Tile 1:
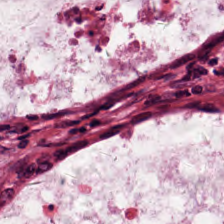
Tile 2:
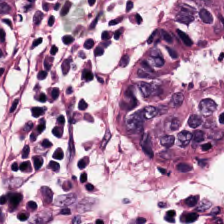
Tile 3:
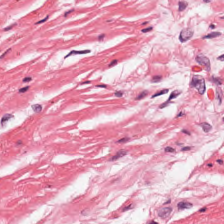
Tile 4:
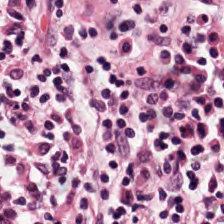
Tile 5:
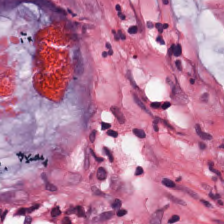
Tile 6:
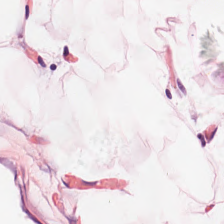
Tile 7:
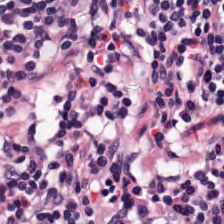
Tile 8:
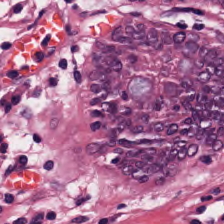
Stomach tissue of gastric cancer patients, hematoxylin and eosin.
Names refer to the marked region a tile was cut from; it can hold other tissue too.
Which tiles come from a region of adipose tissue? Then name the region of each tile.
Tile 6.
Tile 1: mucus.
Tile 2: tumor epithelium.
Tile 3: muscle.
Tile 4: lymphocyte aggregate.
Tile 5: stroma.
Tile 6: adipose tissue.
Tile 7: lymphocyte aggregate.
Tile 8: tumor epithelium.